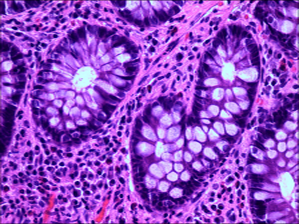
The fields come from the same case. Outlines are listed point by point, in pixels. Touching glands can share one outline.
Colorectal mucosa, biopsy, H&E.
Glands in the picture above:
(0, 14) (21, 12) (39, 5) (43, 0) (0, 0)
(5, 38) (0, 38) (0, 156) (13, 144) (13, 117) (26, 81) (22, 54)
(115, 28) (84, 22) (68, 30) (40, 63) (32, 116) (58, 145) (81, 143) (100, 131) (132, 85) (140, 47)
(111, 0) (119, 10) (117, 19) (141, 30) (171, 21) (181, 5) (181, 0)
(248, 26) (230, 25) (214, 37) (200, 59) (188, 114) (179, 101) (160, 96) (135, 119) (130, 137) (134, 185) (148, 211) (165, 212) (171, 204) (195, 201) (240, 141) (260, 77) (258, 50)
(296, 93) (282, 100) (272, 123) (259, 124) (253, 150) (247, 155) (246, 179) (254, 223) (298, 223)
(259, 0) (254, 14) (262, 23) (266, 23) (264, 32) (282, 45) (287, 57) (298, 56) (298, 0)
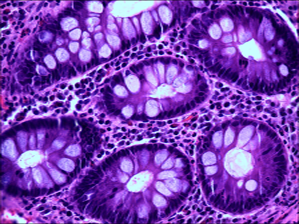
Glands in the picture above:
(104, 131) (92, 118) (42, 117) (0, 133) (0, 189) (33, 199) (65, 188) (87, 165)
(15, 61) (19, 82) (42, 89) (108, 61) (131, 44) (153, 42) (169, 28) (187, 25) (191, 55) (219, 81) (256, 95) (276, 94) (298, 75) (298, 41) (279, 15) (216, 0) (74, 0) (71, 8) (39, 20)
(188, 159) (162, 143) (120, 150) (86, 171) (73, 201) (85, 217) (103, 223) (156, 223) (187, 198)
(209, 89) (204, 78) (182, 60) (155, 57) (130, 59) (100, 90) (107, 114) (131, 125) (181, 115) (203, 100)
(240, 113) (224, 121) (219, 131) (205, 132) (196, 147) (205, 201) (232, 213) (263, 205) (283, 186) (287, 155) (272, 128)
Findings: bland colorectal crypts without dysplasia.